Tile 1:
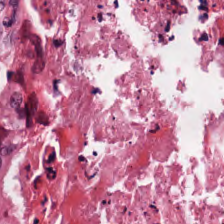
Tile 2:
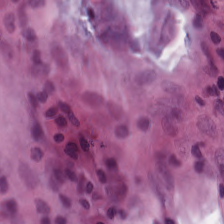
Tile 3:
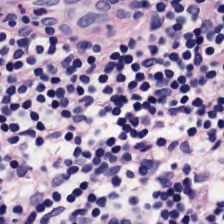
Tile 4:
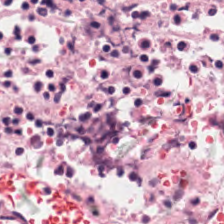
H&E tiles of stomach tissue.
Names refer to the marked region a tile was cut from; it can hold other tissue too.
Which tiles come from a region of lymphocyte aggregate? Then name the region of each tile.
Tile 3.
Tile 1: debris.
Tile 2: tumor epithelium.
Tile 3: lymphocyte aggregate.
Tile 4: debris.